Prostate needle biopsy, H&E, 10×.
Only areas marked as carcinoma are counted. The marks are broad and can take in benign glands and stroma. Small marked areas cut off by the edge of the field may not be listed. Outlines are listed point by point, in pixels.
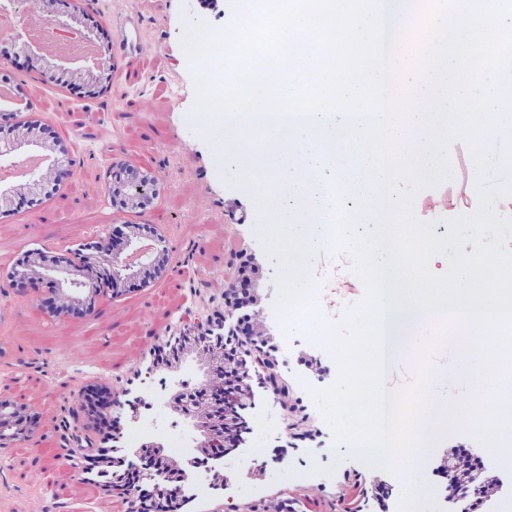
Prostatic adenocarcinoma, Gleason pattern 3 in about 25% of the tissue.
Pattern 3:
(0, 342) (0, 453) (37, 449) (41, 443) (41, 432) (37, 429) (32, 415) (22, 413) (5, 396) (1, 385) (1, 373) (7, 361) (9, 349) (3, 342)
(143, 162) (110, 160) (103, 179) (114, 207) (109, 223) (73, 246) (22, 244) (3, 273) (11, 304) (0, 307) (0, 330) (16, 319) (26, 303) (55, 321) (99, 317) (109, 300) (139, 300) (162, 286) (185, 252) (168, 248) (173, 242) (173, 219) (141, 210) (164, 192) (164, 181)
(79, 0) (0, 0) (0, 220) (43, 208) (75, 175) (67, 145) (43, 118) (30, 115) (32, 102) (17, 86) (17, 72) (43, 80) (34, 74) (105, 62) (116, 68) (97, 16)